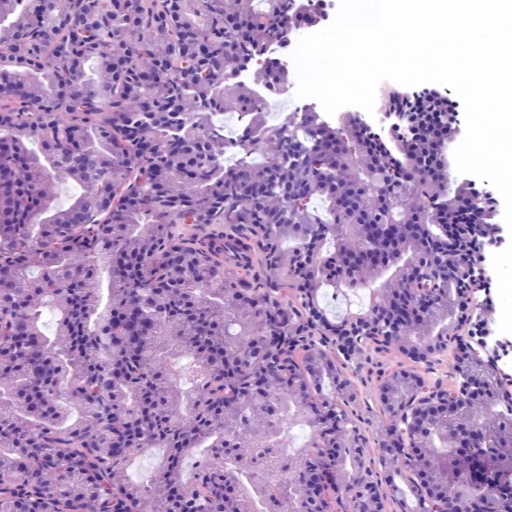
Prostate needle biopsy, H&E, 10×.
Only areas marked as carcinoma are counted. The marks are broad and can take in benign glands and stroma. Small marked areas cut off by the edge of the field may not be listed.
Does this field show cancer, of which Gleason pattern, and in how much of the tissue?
Yes: adenocarcinoma of the prostate, Gleason pattern 4.
Pattern 4 in nearly all of the tissue.